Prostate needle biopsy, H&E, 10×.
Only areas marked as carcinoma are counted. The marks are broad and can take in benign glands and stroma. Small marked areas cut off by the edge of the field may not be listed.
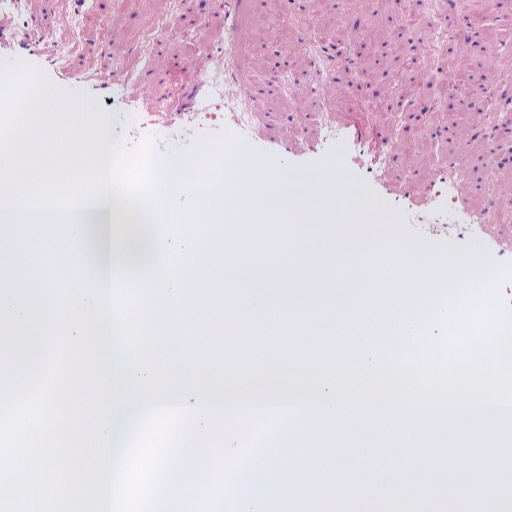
No carcinoma. Benign prostate.